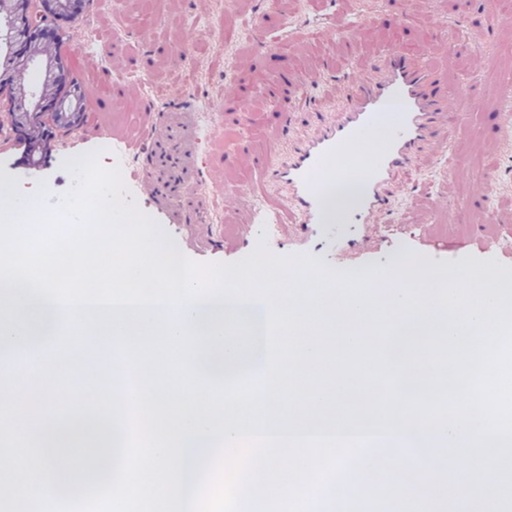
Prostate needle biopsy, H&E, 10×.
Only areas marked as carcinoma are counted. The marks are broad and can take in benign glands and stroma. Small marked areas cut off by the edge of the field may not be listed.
Adenocarcinoma, Gleason pattern 3 in about 10% of the tissue.